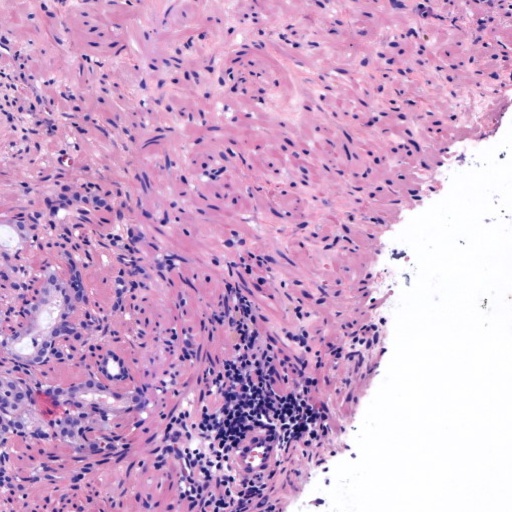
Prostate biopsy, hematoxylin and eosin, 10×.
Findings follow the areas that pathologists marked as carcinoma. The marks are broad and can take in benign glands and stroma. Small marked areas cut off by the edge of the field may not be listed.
Adenocarcinoma of the prostate, Gleason pattern 4 in about 5% of the tissue.
Cribriform pattern: absent.